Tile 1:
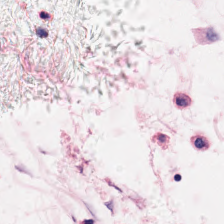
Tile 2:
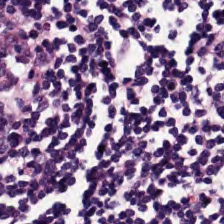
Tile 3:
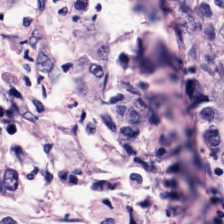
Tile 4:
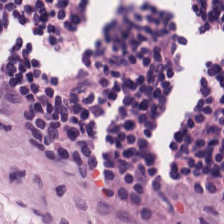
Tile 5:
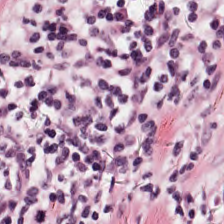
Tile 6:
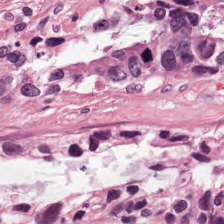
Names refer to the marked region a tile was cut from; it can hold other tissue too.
Stomach tissue of gastric cancer patients, hematoxylin and eosin.
Tile 1: mucus.
Tile 2: lymphocyte aggregate.
Tile 3: stroma.
Tile 4: lymphocyte aggregate.
Tile 5: lymphocyte aggregate.
Tile 6: tumor epithelium.